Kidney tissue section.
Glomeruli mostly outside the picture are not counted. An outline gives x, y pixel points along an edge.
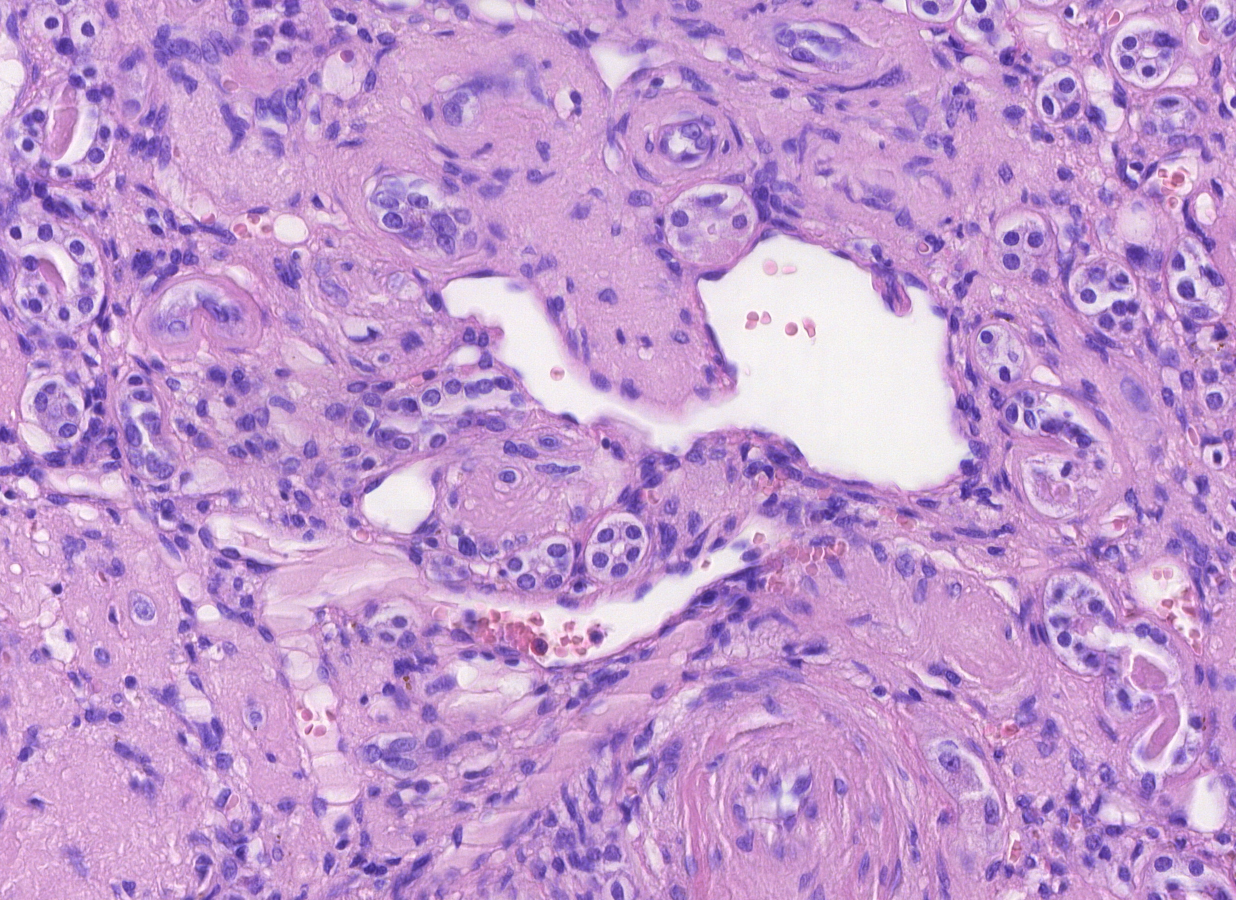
This field holds no glomerulus.